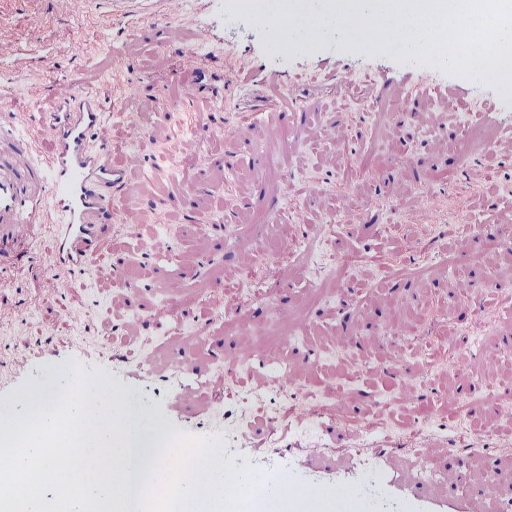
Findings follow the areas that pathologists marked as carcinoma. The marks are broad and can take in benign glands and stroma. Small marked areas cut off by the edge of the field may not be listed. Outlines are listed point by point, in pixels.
Prostate biopsy, hematoxylin and eosin, 10×.
No carcinoma. Benign prostate.